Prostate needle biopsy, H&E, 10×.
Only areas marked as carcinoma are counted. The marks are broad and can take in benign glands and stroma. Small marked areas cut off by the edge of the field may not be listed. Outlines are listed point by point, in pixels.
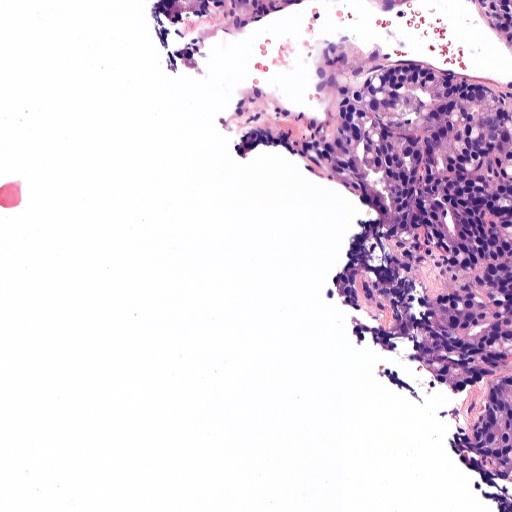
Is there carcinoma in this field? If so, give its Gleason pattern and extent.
Yes: adenocarcinoma, Gleason pattern 4.
Pattern 4 in about 10% of the tissue.
Pattern 4:
(464, 81) (452, 93) (443, 114) (424, 132) (417, 154) (420, 176) (429, 182) (465, 178) (484, 159) (500, 186) (511, 190) (511, 110) (497, 91)